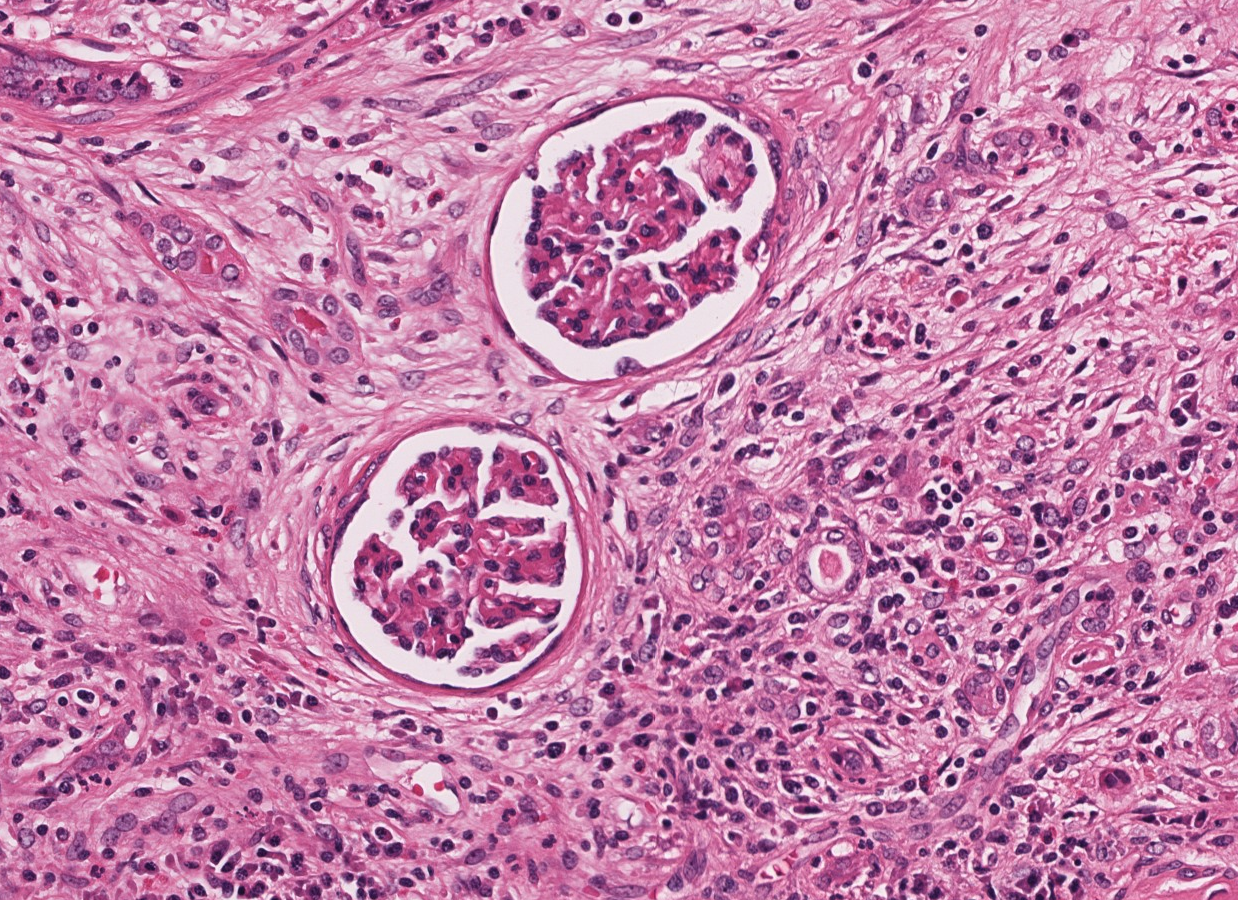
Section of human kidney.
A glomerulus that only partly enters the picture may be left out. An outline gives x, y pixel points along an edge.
2 glomeruli, none sclerotic.
Non-sclerosed:
- (414, 418) (350, 472) (324, 564) (332, 649) (396, 703) (477, 724) (551, 687) (600, 620) (609, 535) (571, 460) (501, 418)
- (804, 123) (734, 81) (650, 92) (534, 143) (487, 215) (467, 295) (584, 406) (739, 351) (794, 286) (821, 208)